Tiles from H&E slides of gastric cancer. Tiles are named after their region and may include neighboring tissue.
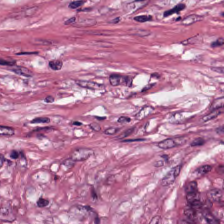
Tissue type: stroma.
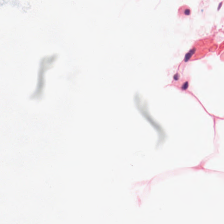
Tissue type: adipose tissue.
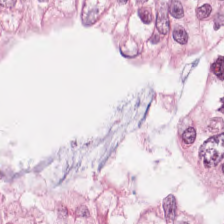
Tissue type: tumor epithelium.
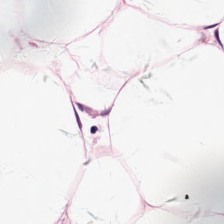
Tissue type: adipose tissue.